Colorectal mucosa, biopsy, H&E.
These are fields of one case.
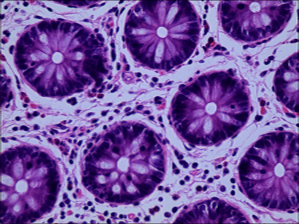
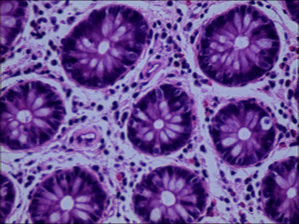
The tissue shows bland colorectal crypts without dysplasia.